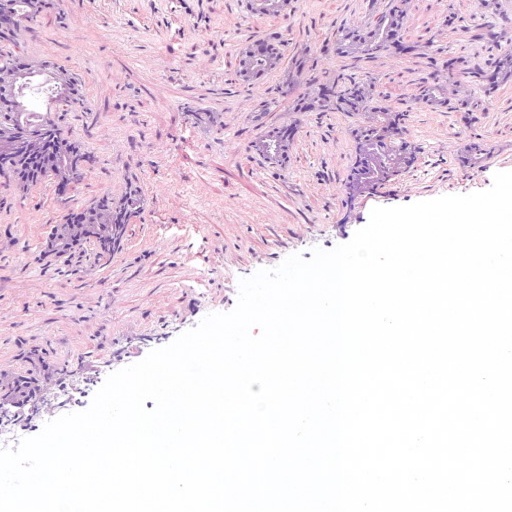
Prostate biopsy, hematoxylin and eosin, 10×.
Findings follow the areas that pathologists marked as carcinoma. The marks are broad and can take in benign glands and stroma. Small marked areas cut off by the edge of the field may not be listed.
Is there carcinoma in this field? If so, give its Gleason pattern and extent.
Yes: adenocarcinoma, Gleason pattern 4.
Pattern 4 in about 85% of the tissue.
Cribriform pattern: absent.